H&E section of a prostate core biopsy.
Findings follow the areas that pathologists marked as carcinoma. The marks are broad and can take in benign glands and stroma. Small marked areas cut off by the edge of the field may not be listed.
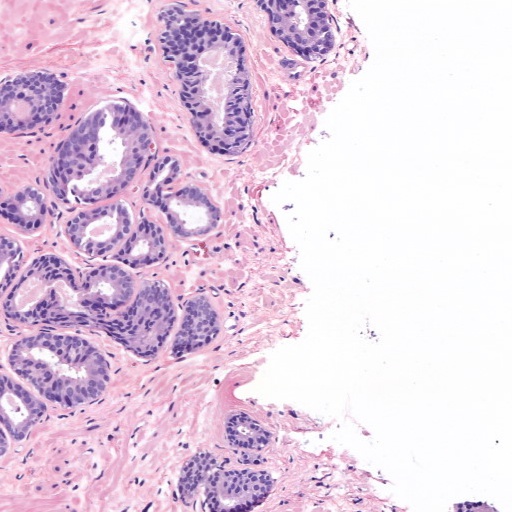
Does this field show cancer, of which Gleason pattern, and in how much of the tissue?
Yes: adenocarcinoma, Gleason patterns 3 and 4.
Pattern 3 in about 40% and pattern 4 in under 5% of the tissue.